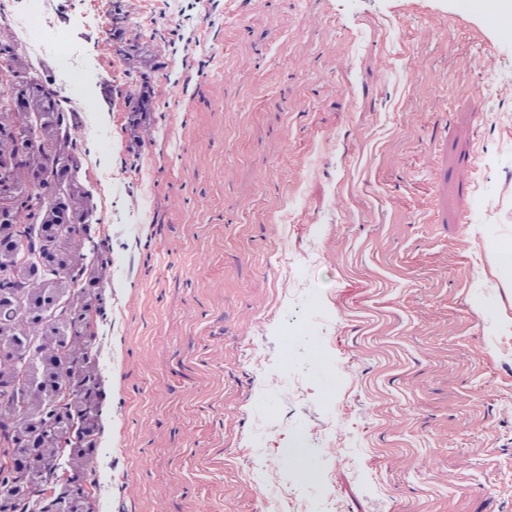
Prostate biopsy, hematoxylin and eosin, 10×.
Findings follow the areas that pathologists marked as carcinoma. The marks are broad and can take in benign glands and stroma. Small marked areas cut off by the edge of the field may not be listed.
Diagnosis: adenocarcinoma of the prostate
Gleason pattern 5: about 15% of the tissue